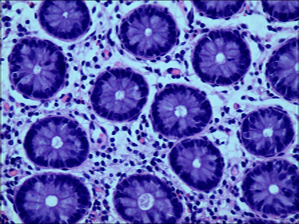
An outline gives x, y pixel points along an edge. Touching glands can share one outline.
Colorectal mucosa, biopsy, H&E.
The tissue shows bland colorectal crypts without dysplasia.
Glands:
(26, 35) (17, 41) (9, 56) (11, 82) (26, 98) (50, 97) (63, 85) (66, 58) (60, 47) (48, 40)
(15, 191) (14, 208) (24, 223) (76, 223) (90, 206) (86, 188) (71, 174) (37, 174)
(27, 132) (24, 147) (29, 157) (44, 168) (65, 169) (78, 165) (87, 157) (85, 134) (71, 117) (40, 119)
(43, 0) (38, 10) (38, 19) (45, 30) (68, 39) (74, 39) (88, 30) (91, 21) (83, 0)
(108, 68) (96, 81) (91, 82) (94, 87) (91, 101) (95, 111) (108, 119) (135, 119) (146, 101) (147, 85) (129, 68)
(121, 175) (115, 208) (131, 223) (175, 223) (181, 204) (170, 182) (151, 175)
(128, 12) (120, 25) (119, 38) (122, 47) (137, 57) (160, 56) (178, 42) (178, 29) (165, 7) (142, 5)
(155, 95) (151, 105) (154, 127) (165, 135) (190, 135) (209, 121) (211, 108) (202, 91) (170, 84)
(182, 140) (170, 153) (171, 165) (188, 184) (205, 191) (210, 190) (222, 173) (223, 161) (219, 151) (206, 137)
(206, 33) (192, 51) (194, 69) (203, 81) (219, 85) (238, 82) (250, 64) (247, 47) (238, 32) (218, 29)
(194, 0) (196, 10) (200, 14) (225, 19) (240, 12) (245, 3) (244, 0)
(278, 108) (251, 111) (237, 133) (248, 151) (258, 157) (281, 154) (292, 142) (293, 132) (287, 114)
(246, 171) (241, 200) (252, 209) (272, 214) (298, 212) (298, 167) (287, 161) (259, 163)
(262, 0) (263, 9) (279, 20) (298, 20) (298, 0)
(294, 38) (275, 51) (266, 64) (267, 81) (287, 99) (298, 98) (298, 39)